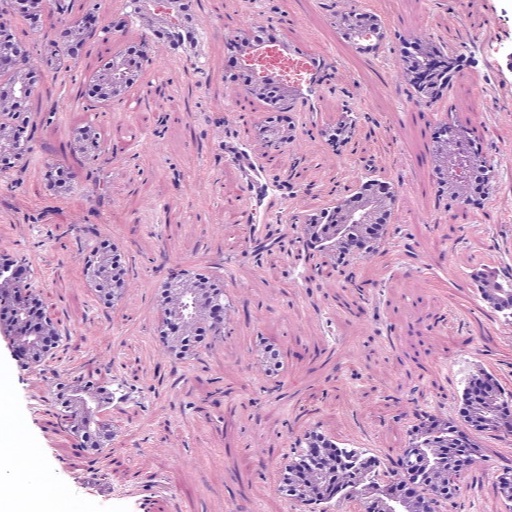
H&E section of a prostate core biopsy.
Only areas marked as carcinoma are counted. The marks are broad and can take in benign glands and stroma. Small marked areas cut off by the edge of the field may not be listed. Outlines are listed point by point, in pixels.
Diagnosis: adenocarcinoma
Gleason pattern 4: about 25% of the tissue
Gleason pattern 3: under 5% of the tissue
Pattern 4:
131,5 0,0 0,189 29,206 22,231 0,250 5,351 17,377 41,372 69,331 119,310 134,288 136,261 110,199 122,114 155,50
511,361 464,353 448,409 397,428 389,444 319,419 287,433 272,458 282,511 511,511
Pattern 3:
132,0 137,24 153,41 179,53 194,73 215,66 212,34 189,0
176,266 156,279 155,297 162,312 156,339 171,360 191,365 228,338 232,309 224,288 207,270